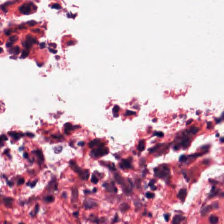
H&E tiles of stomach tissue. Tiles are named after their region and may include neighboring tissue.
Debris.
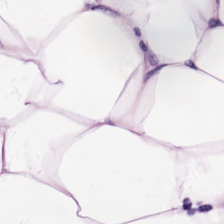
Adipose tissue.
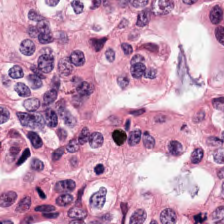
Tumor epithelium.
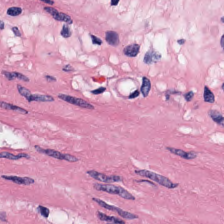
Muscle.
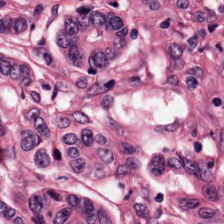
Tumor epithelium.
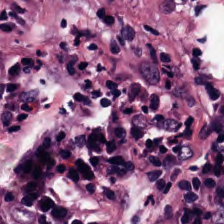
Tumor epithelium.
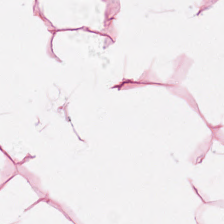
Adipose tissue.
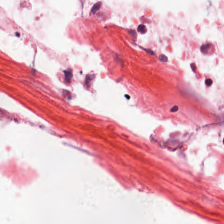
Muscle.